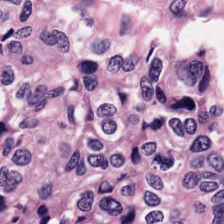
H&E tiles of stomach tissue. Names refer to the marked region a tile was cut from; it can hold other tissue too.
Tissue type: tumor epithelium.
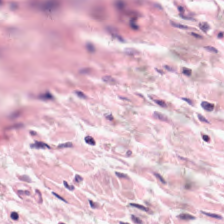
Tissue type: muscle.
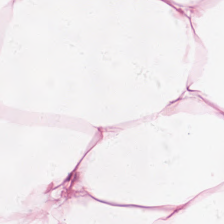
Tissue type: adipose tissue.
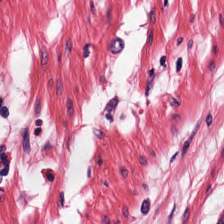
Tissue type: muscle.
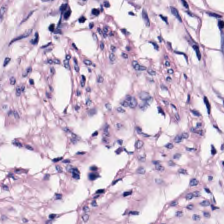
Tissue type: stroma.
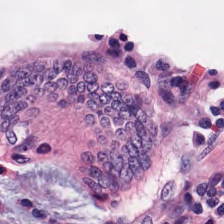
Tissue type: tumor epithelium.